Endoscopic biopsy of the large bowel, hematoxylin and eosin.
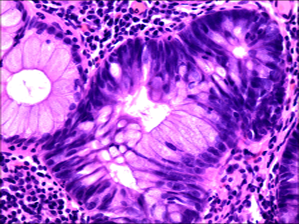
The findings are those of high-grade intraepithelial neoplasia.